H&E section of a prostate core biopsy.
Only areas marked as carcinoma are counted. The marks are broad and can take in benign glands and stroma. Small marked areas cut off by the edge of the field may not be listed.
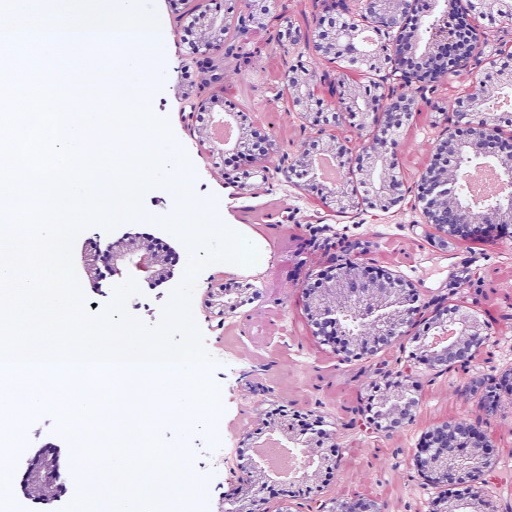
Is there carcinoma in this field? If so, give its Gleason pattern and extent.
Yes: adenocarcinoma of the prostate, Gleason pattern 3.
Pattern 3 in nearly all of the tissue.